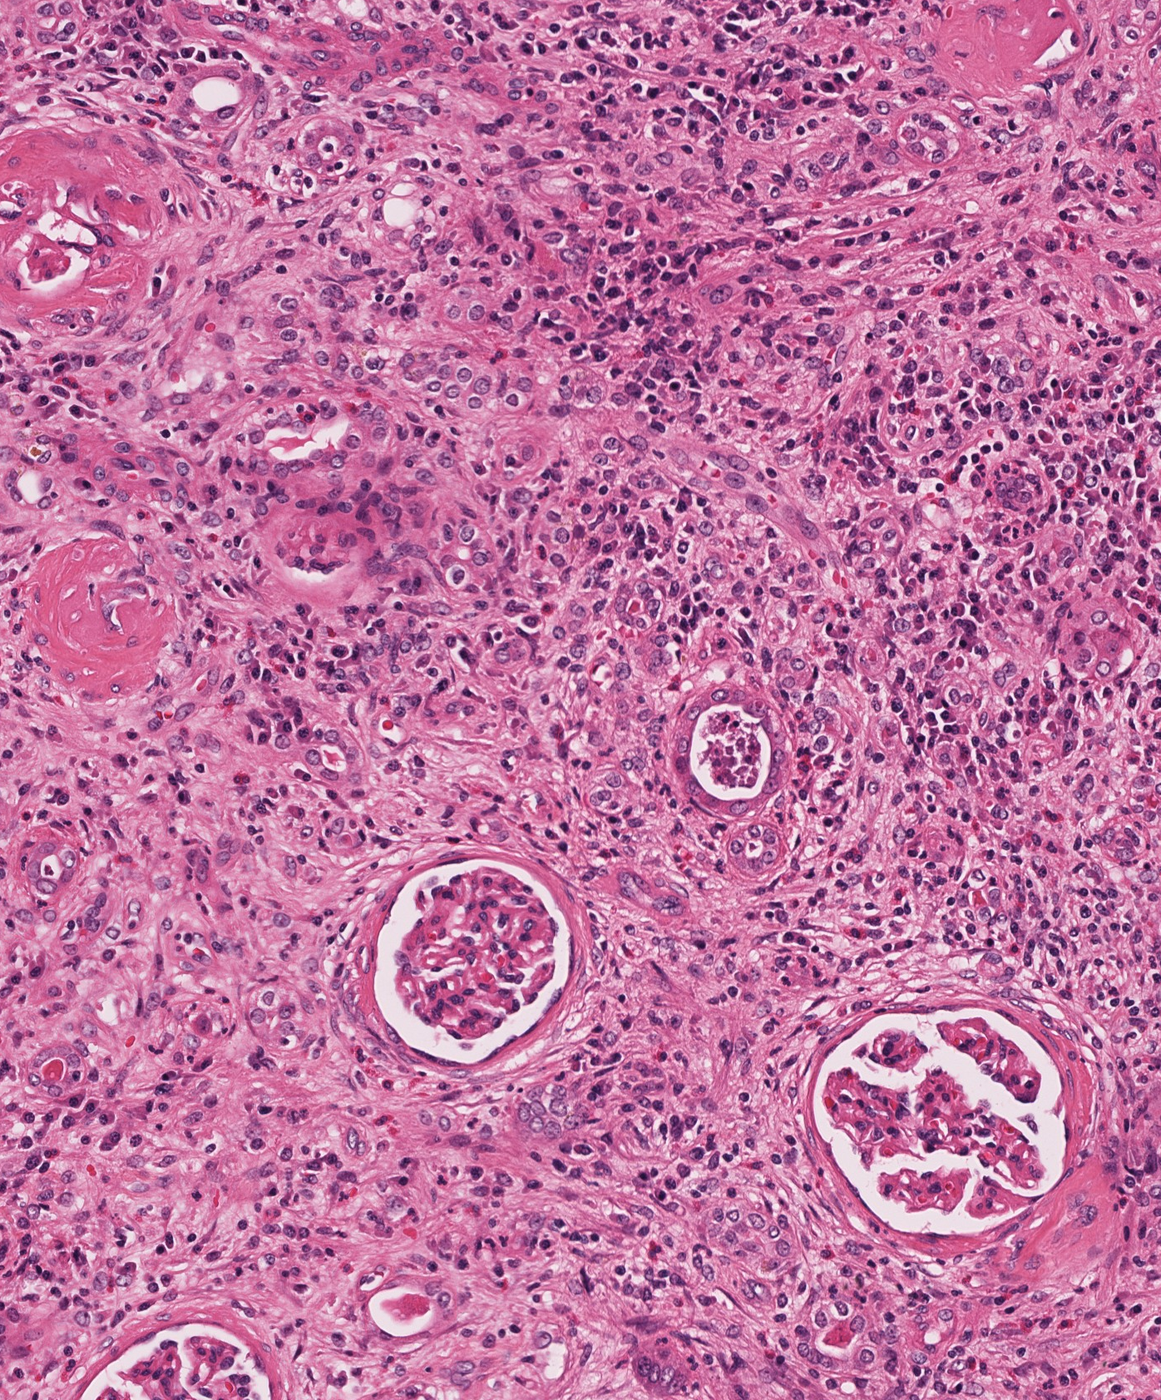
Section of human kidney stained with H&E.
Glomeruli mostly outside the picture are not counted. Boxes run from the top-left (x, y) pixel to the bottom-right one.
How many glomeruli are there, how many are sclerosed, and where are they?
5 glomeruli: 2 normal and 3 sclerosed.
Sclerosed:
- (0, 133) to (177, 344) (cut by the edge)
- (16, 540) to (185, 711)
- (924, 0) to (1100, 120) (cut by the edge)
Normal:
- (353, 841) to (585, 1080)
- (800, 981) to (1112, 1261)